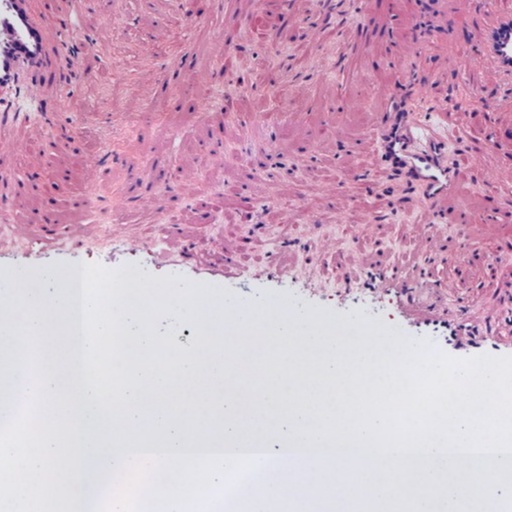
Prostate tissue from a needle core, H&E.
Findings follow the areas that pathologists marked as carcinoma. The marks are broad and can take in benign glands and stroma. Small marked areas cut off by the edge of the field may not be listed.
No carcinoma. Benign prostate.